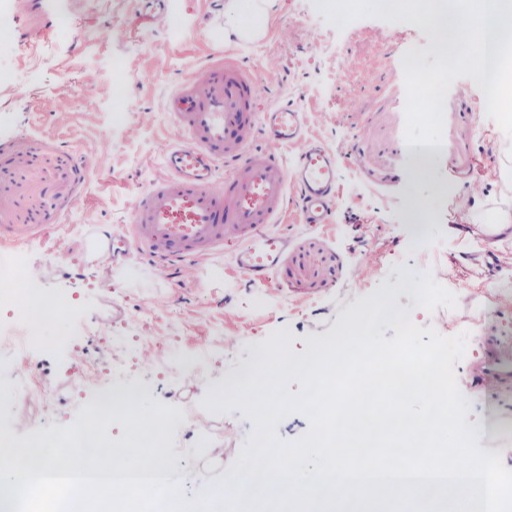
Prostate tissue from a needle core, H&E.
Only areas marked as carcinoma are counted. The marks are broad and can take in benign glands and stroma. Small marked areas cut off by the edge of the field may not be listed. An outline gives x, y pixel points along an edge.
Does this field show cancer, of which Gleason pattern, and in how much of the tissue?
Benign prostatic tissue; no carcinoma.